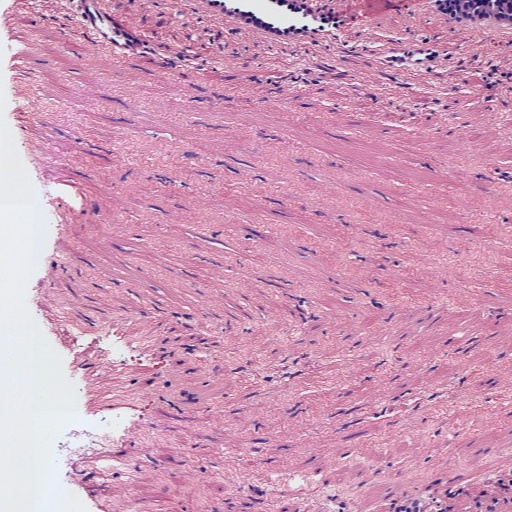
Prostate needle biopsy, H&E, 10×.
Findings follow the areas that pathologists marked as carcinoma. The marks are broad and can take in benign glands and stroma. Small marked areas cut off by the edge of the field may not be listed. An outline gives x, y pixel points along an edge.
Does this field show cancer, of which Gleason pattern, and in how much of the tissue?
No carcinoma. Benign prostate.